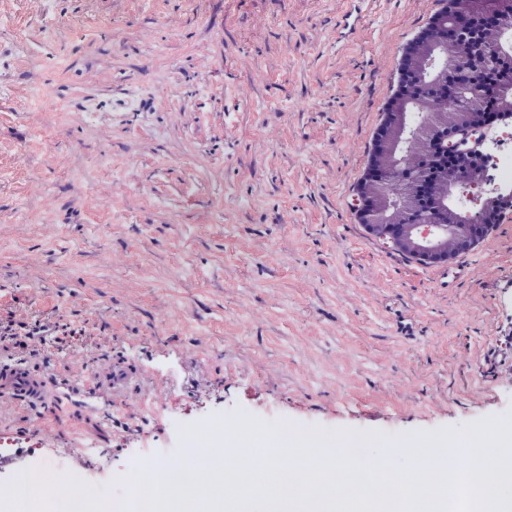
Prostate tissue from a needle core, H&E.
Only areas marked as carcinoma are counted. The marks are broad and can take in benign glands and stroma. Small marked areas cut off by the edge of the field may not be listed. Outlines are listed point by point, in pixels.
Diagnosis: adenocarcinoma
Gleason pattern 4: about 15% of the tissue
Pattern 4:
(511, 0) (448, 9) (404, 71) (364, 203) (364, 232) (404, 269) (459, 263) (510, 222) (510, 193) (489, 156) (511, 131)